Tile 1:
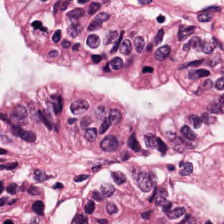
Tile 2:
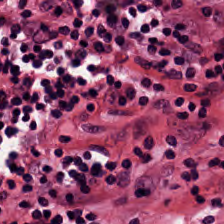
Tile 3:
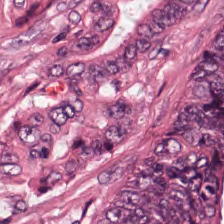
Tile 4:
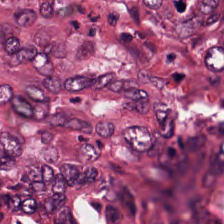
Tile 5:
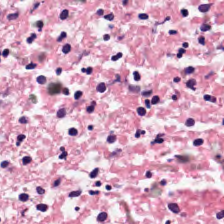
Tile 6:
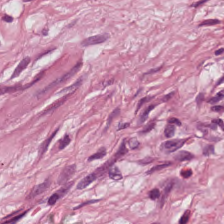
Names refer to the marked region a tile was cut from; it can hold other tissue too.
Stomach tissue of gastric cancer patients, hematoxylin and eosin.
Tile 1: tumor epithelium.
Tile 2: lymphocyte aggregate.
Tile 3: tumor epithelium.
Tile 4: tumor epithelium.
Tile 5: debris.
Tile 6: stroma.